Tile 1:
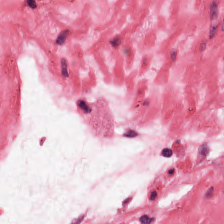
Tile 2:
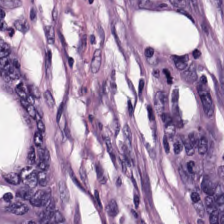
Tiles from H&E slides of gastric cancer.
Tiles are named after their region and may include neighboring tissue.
Tile 1: muscle.
Tile 2: tumor epithelium.